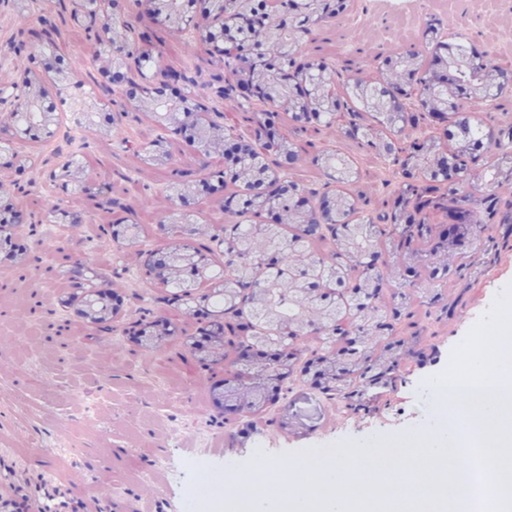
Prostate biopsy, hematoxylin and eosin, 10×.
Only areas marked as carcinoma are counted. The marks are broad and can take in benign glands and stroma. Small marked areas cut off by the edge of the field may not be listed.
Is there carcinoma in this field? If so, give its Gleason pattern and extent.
Yes: adenocarcinoma, Gleason pattern 4.
Pattern 4 in about 80% of the tissue.